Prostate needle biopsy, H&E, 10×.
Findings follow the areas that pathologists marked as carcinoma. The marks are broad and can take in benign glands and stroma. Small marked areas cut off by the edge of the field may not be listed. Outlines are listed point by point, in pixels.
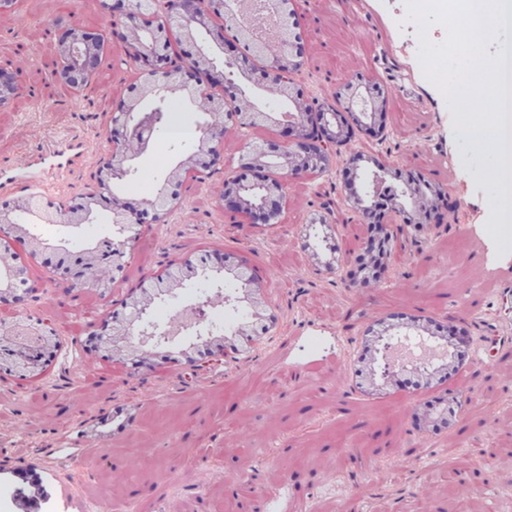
Adenocarcinoma, Gleason pattern 3 in about 50% of the tissue.
Pattern 3:
295,0 96,0 100,31 60,32 48,55 14,76 0,30 0,113 58,65 64,90 86,98 114,56 141,64 112,98 103,128 107,159 86,188 61,199 31,191 0,195 0,383 39,380 66,339 47,309 24,304 35,290 32,264 64,295 111,295 132,273 143,243 180,213 194,177 213,175 229,135 256,135 237,150 219,196 221,207 250,226 247,249 187,251 80,326 74,344 85,361 143,375 145,390 134,404 118,401 61,441 111,444 143,415 149,388 161,376 267,344 283,316 257,255 266,238 284,237 309,274 335,278 359,300 391,271 390,221 424,239 443,228 446,206 431,179 349,146 352,137 388,141 393,104 377,71 354,68 332,98 291,80 311,69; excluding 323,144 341,148 346,151 341,159 341,167 337,179 337,196 344,208 350,210 352,213 359,214 365,221 364,234 359,242 350,250 343,241 341,230 336,220 331,216 329,210 322,206 312,205 306,208 303,216 293,226 285,220 285,208 288,200 287,188 296,184 313,183 329,170 330,160 328,154 325,153 326,151 322,147
511,274 498,303 465,320 420,308 398,308 374,318 353,344 346,364 348,390 372,400 409,398 428,390 412,405 407,418 410,432 438,437 449,430 464,410 450,380 470,361 472,338 489,323 499,321 511,342